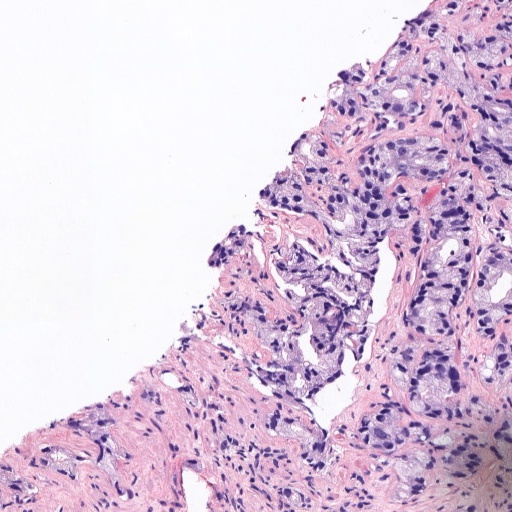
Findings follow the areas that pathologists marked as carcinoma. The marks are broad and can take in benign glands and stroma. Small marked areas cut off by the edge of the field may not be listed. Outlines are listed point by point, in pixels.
H&E section of a prostate core biopsy.
Adenocarcinoma, Gleason pattern 4 in about 5% of the tissue.
No cribriform glands.
Pattern 4:
485,0 489,18 461,38 456,53 468,84 460,154 468,186 498,213 499,241 511,257 511,0